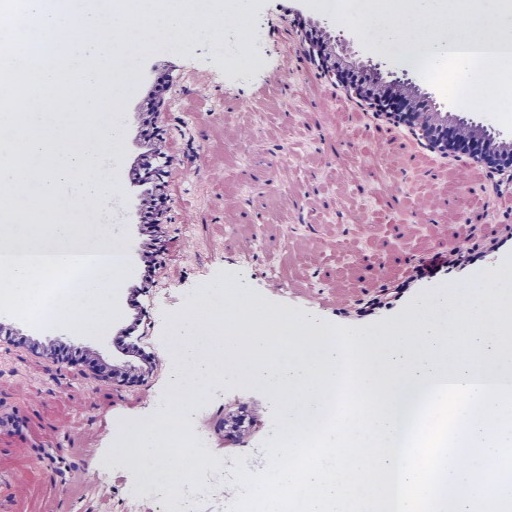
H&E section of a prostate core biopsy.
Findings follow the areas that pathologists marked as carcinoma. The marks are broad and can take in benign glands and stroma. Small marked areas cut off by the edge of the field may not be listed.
Benign prostatic tissue; no carcinoma.